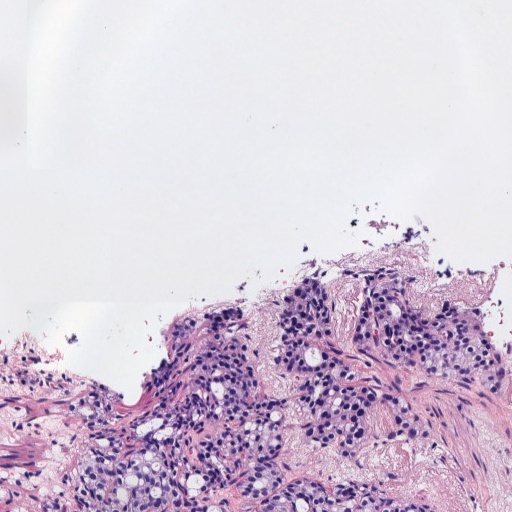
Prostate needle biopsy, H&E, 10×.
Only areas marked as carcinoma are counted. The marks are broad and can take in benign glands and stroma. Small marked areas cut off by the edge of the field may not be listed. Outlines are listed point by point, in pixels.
Prostatic adenocarcinoma, Gleason pattern 4 in about 75% of the tissue.
Pattern 4:
(511, 359) (447, 285) (318, 273) (298, 305) (188, 317) (188, 363) (150, 416) (76, 381) (0, 381) (0, 511) (417, 511) (341, 451) (432, 440) (416, 379) (509, 411)